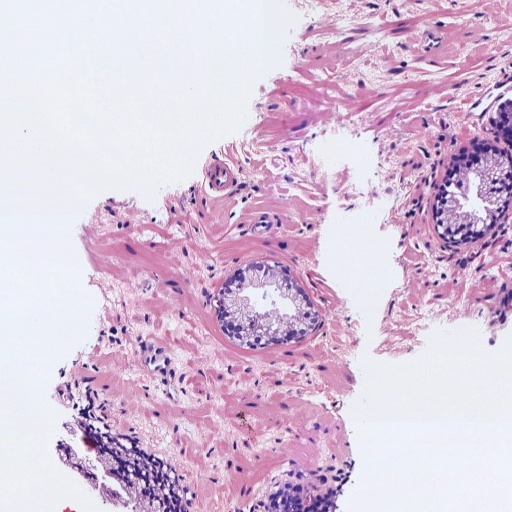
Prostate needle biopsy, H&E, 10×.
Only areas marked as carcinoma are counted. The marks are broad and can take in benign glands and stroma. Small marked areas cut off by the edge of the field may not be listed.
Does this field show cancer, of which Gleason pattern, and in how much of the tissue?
Benign prostatic tissue; no carcinoma.